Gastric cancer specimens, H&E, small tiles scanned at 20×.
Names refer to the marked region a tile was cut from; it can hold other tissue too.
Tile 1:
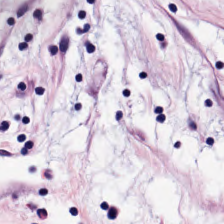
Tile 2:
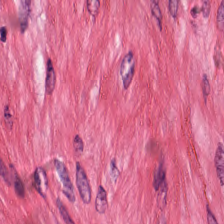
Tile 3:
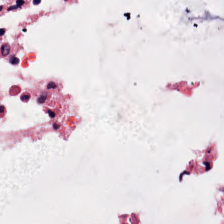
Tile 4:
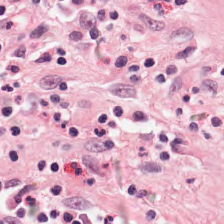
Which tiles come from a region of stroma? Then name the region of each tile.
Tile 4.
Tile 1: mucin.
Tile 2: smooth muscle.
Tile 3: mucin.
Tile 4: stroma.